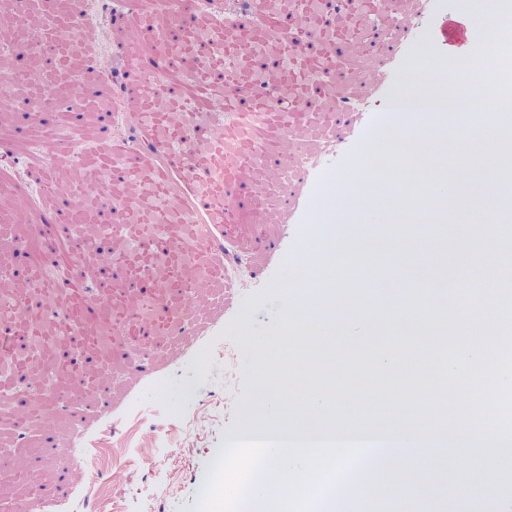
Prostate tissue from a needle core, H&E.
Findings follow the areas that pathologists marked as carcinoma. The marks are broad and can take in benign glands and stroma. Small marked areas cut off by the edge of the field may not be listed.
No carcinoma. Benign prostate.